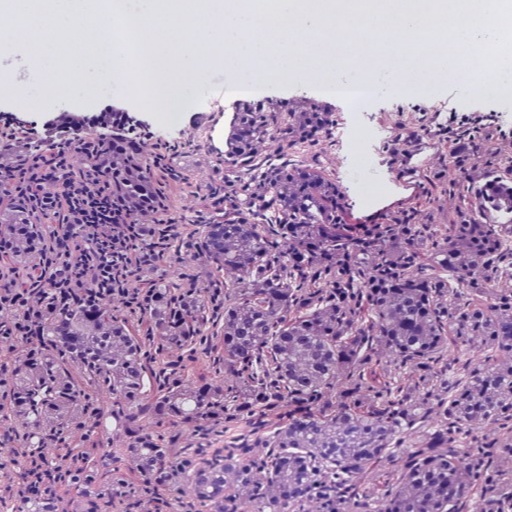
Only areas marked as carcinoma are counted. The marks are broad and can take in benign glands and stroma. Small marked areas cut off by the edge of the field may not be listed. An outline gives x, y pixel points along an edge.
H&E section of a prostate core biopsy.
Adenocarcinoma of the prostate, Gleason pattern 4 in about 90% of the tissue.
Pattern 4:
511,153 415,126 420,223 344,246 291,122 205,162 133,135 1,144 0,511 511,511